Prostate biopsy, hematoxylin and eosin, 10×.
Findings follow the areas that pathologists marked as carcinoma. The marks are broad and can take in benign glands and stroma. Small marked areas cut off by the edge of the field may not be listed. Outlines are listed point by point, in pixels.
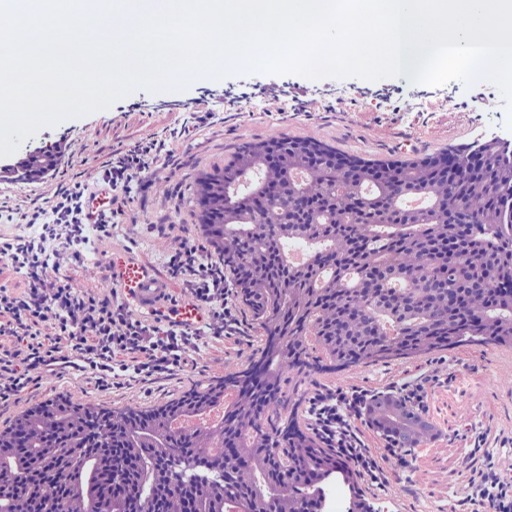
Prostatic adenocarcinoma, Gleason pattern 4 in about 55% of the tissue.
There is a cribriform component.
Pattern 4:
(511, 136) (423, 154) (274, 136) (212, 150) (194, 205) (241, 357) (147, 412) (49, 401) (0, 431) (0, 511) (328, 511) (329, 480) (344, 511) (406, 511) (405, 474) (463, 405) (467, 358) (511, 361)